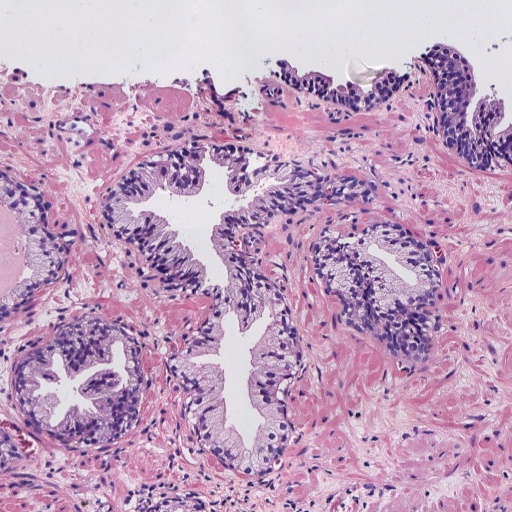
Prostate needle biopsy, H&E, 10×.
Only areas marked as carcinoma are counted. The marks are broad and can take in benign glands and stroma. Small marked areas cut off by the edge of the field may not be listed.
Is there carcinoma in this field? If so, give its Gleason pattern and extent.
No carcinoma. Benign prostate.